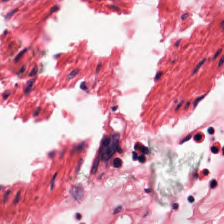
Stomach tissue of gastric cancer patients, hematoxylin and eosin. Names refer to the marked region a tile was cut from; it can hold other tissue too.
Muscle.